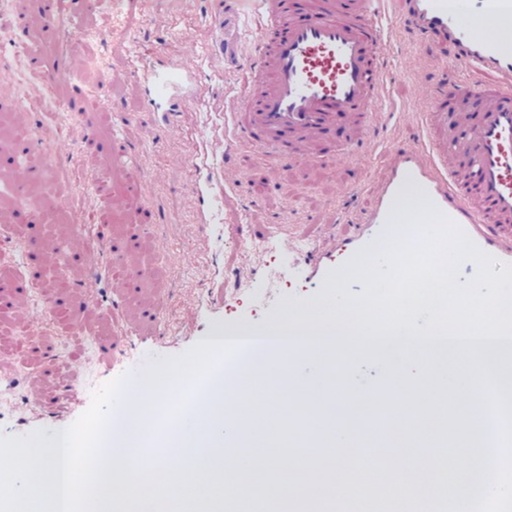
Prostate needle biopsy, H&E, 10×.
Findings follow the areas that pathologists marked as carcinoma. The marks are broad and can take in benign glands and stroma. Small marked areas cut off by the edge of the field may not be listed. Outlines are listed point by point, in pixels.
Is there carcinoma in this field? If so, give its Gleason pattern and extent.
No carcinoma. Benign prostate.